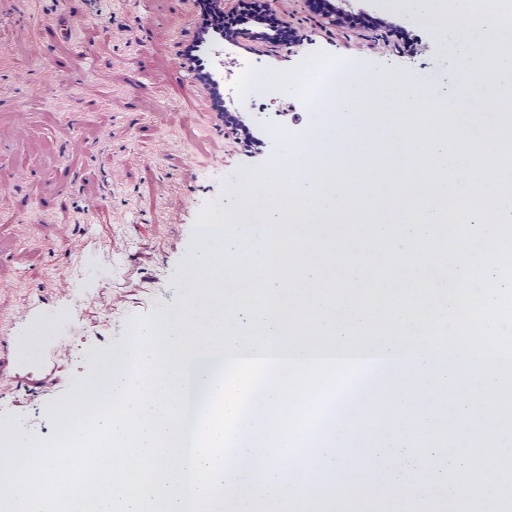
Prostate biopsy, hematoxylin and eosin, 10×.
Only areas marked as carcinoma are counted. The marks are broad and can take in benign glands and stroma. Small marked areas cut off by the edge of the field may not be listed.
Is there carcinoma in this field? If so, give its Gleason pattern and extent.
Benign prostatic tissue; no carcinoma.